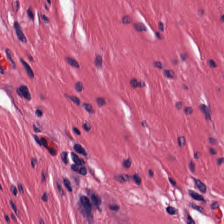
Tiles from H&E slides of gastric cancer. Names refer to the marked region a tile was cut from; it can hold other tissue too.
Tissue class: muscle.